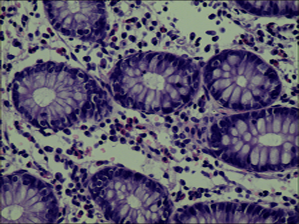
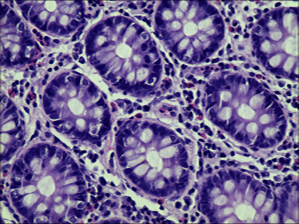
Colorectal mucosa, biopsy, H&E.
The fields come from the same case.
Findings: benign colorectal glands without dysplasia.